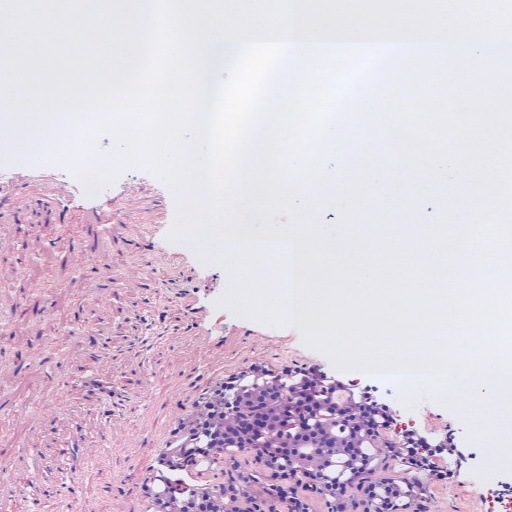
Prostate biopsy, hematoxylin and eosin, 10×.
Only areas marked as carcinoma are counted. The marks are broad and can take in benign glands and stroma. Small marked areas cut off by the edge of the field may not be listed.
Adenocarcinoma of the prostate, Gleason pattern 4 in about 35% of the tissue.
There is a cribriform component.